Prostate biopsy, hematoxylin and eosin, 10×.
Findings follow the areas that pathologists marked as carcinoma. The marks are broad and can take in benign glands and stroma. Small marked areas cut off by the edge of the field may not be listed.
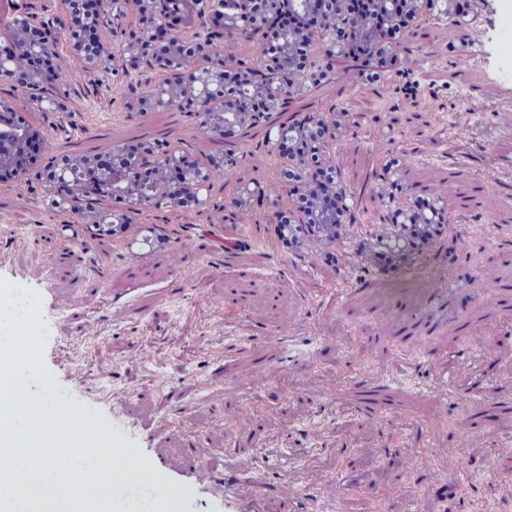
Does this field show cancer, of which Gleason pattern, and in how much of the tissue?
Yes: prostatic adenocarcinoma, Gleason pattern 4.
Pattern 4 in about 40% of the tissue.
No cribriform glands.